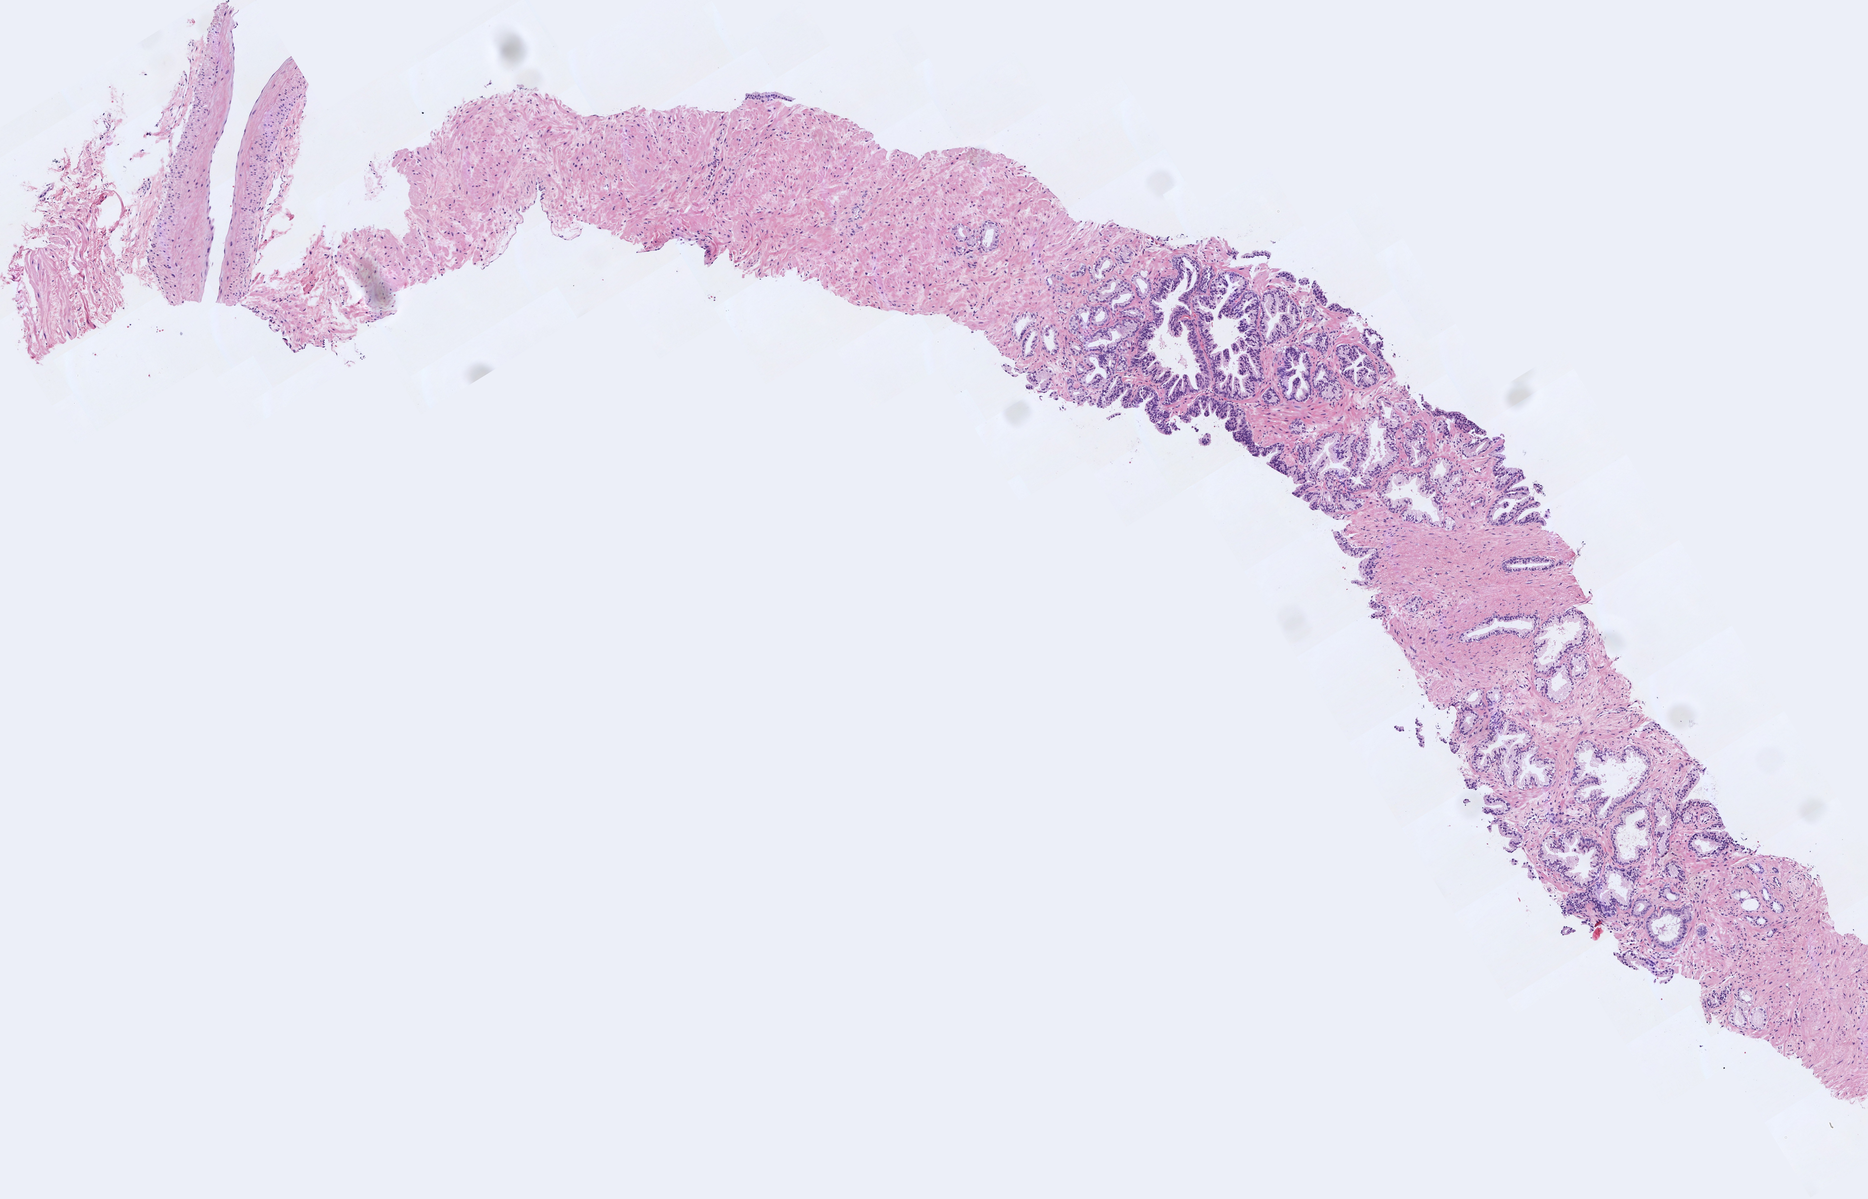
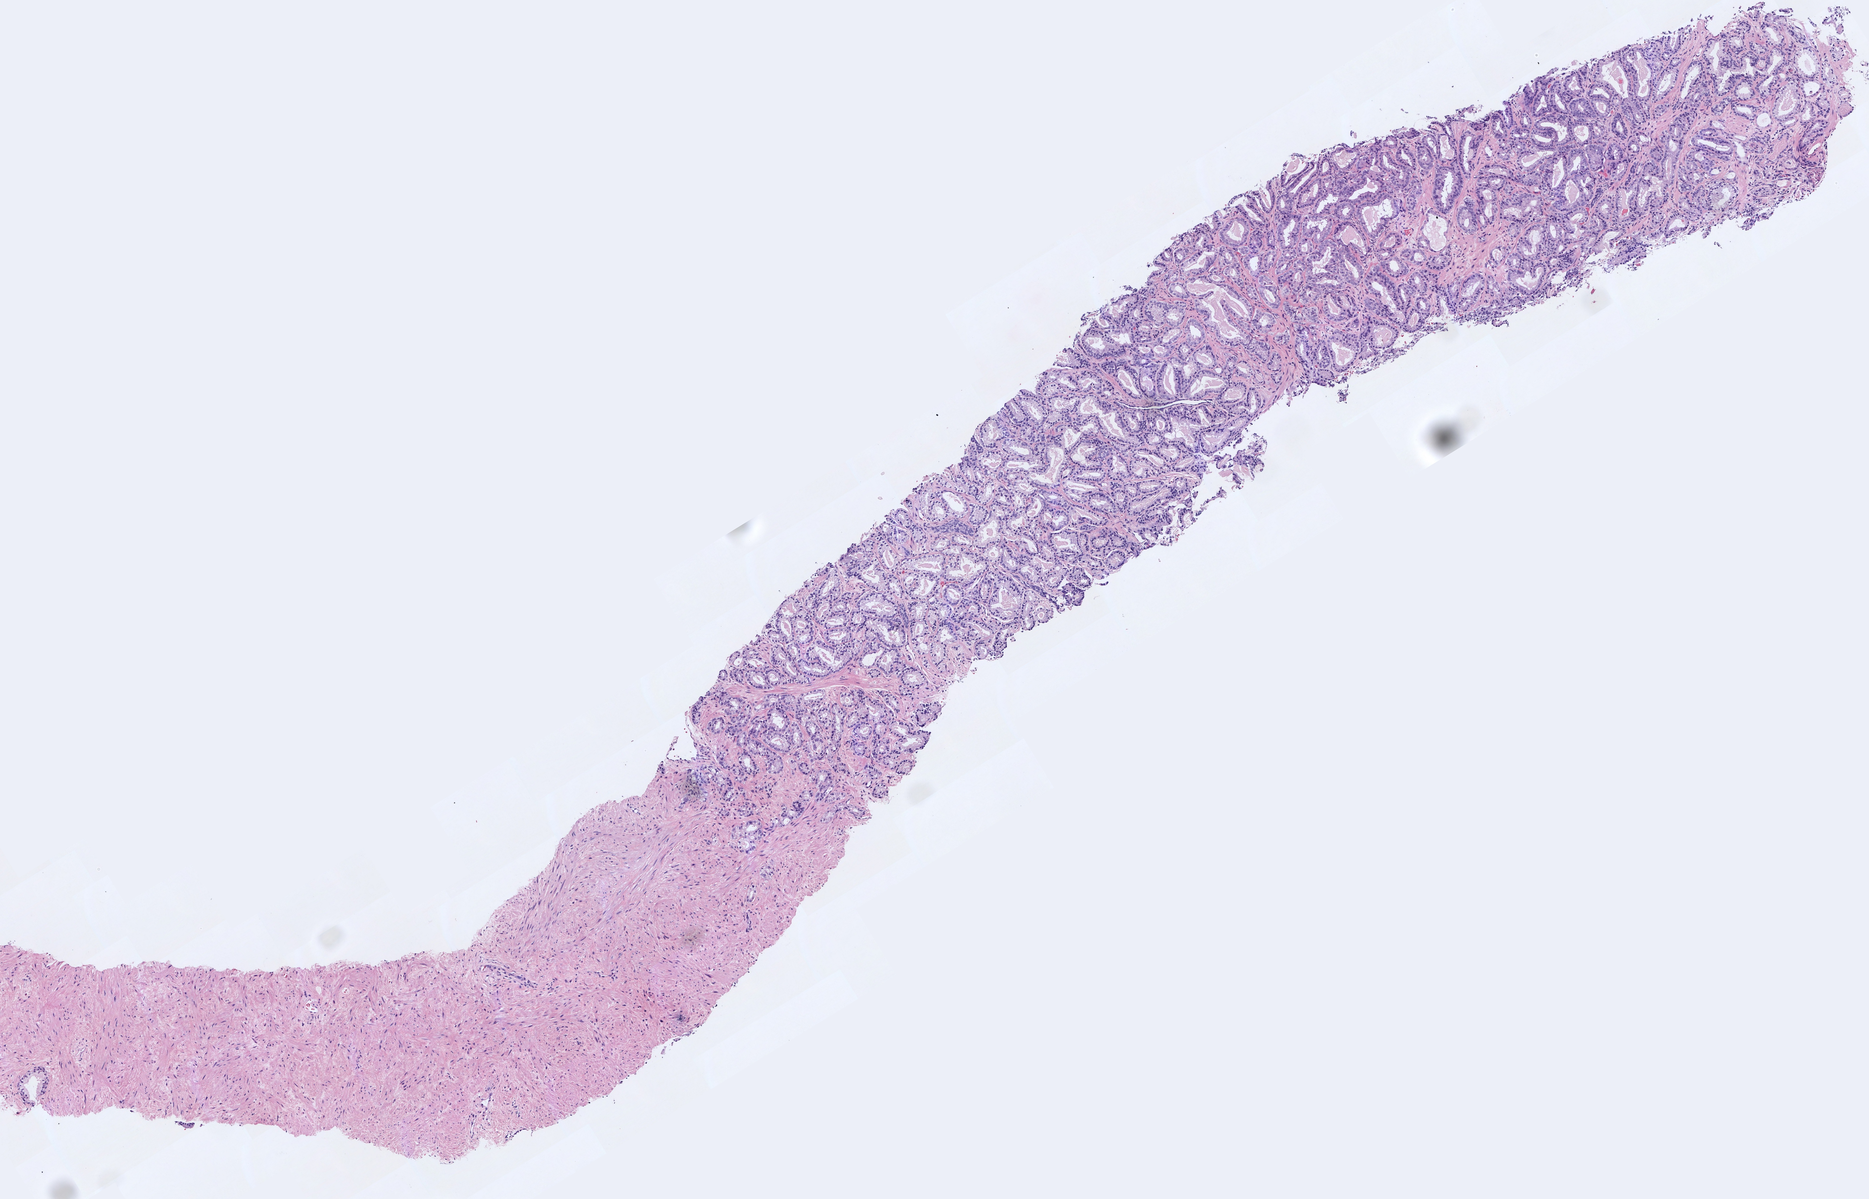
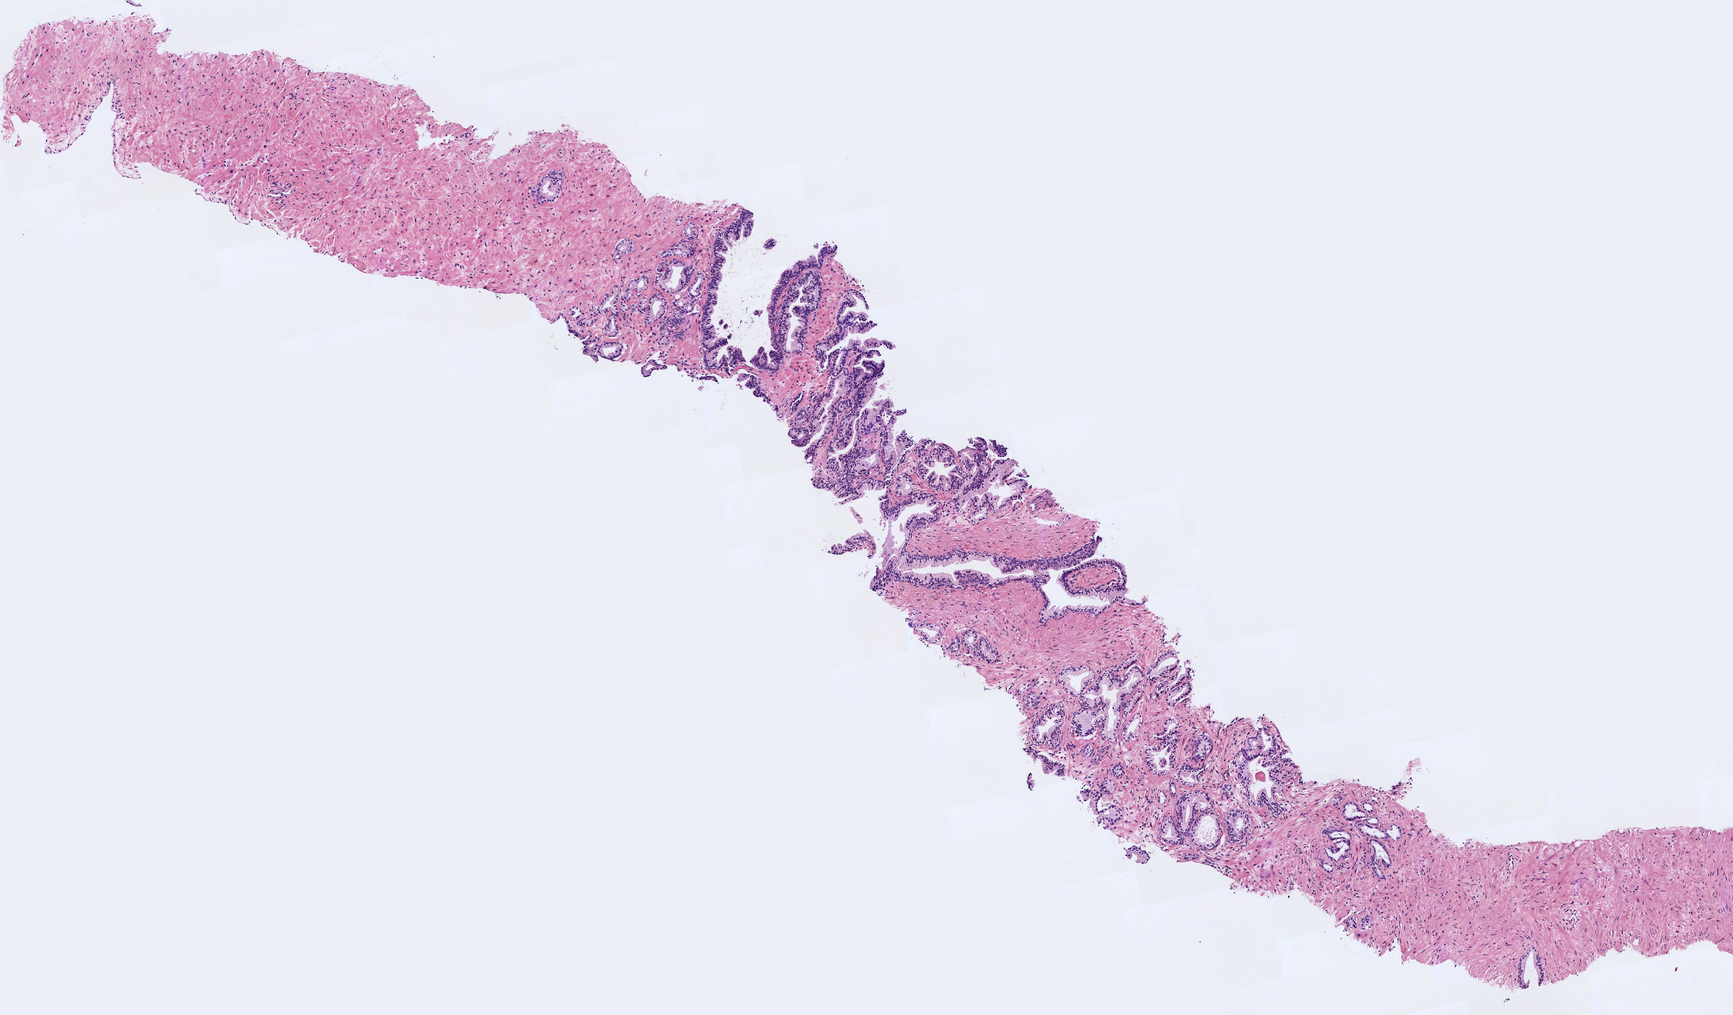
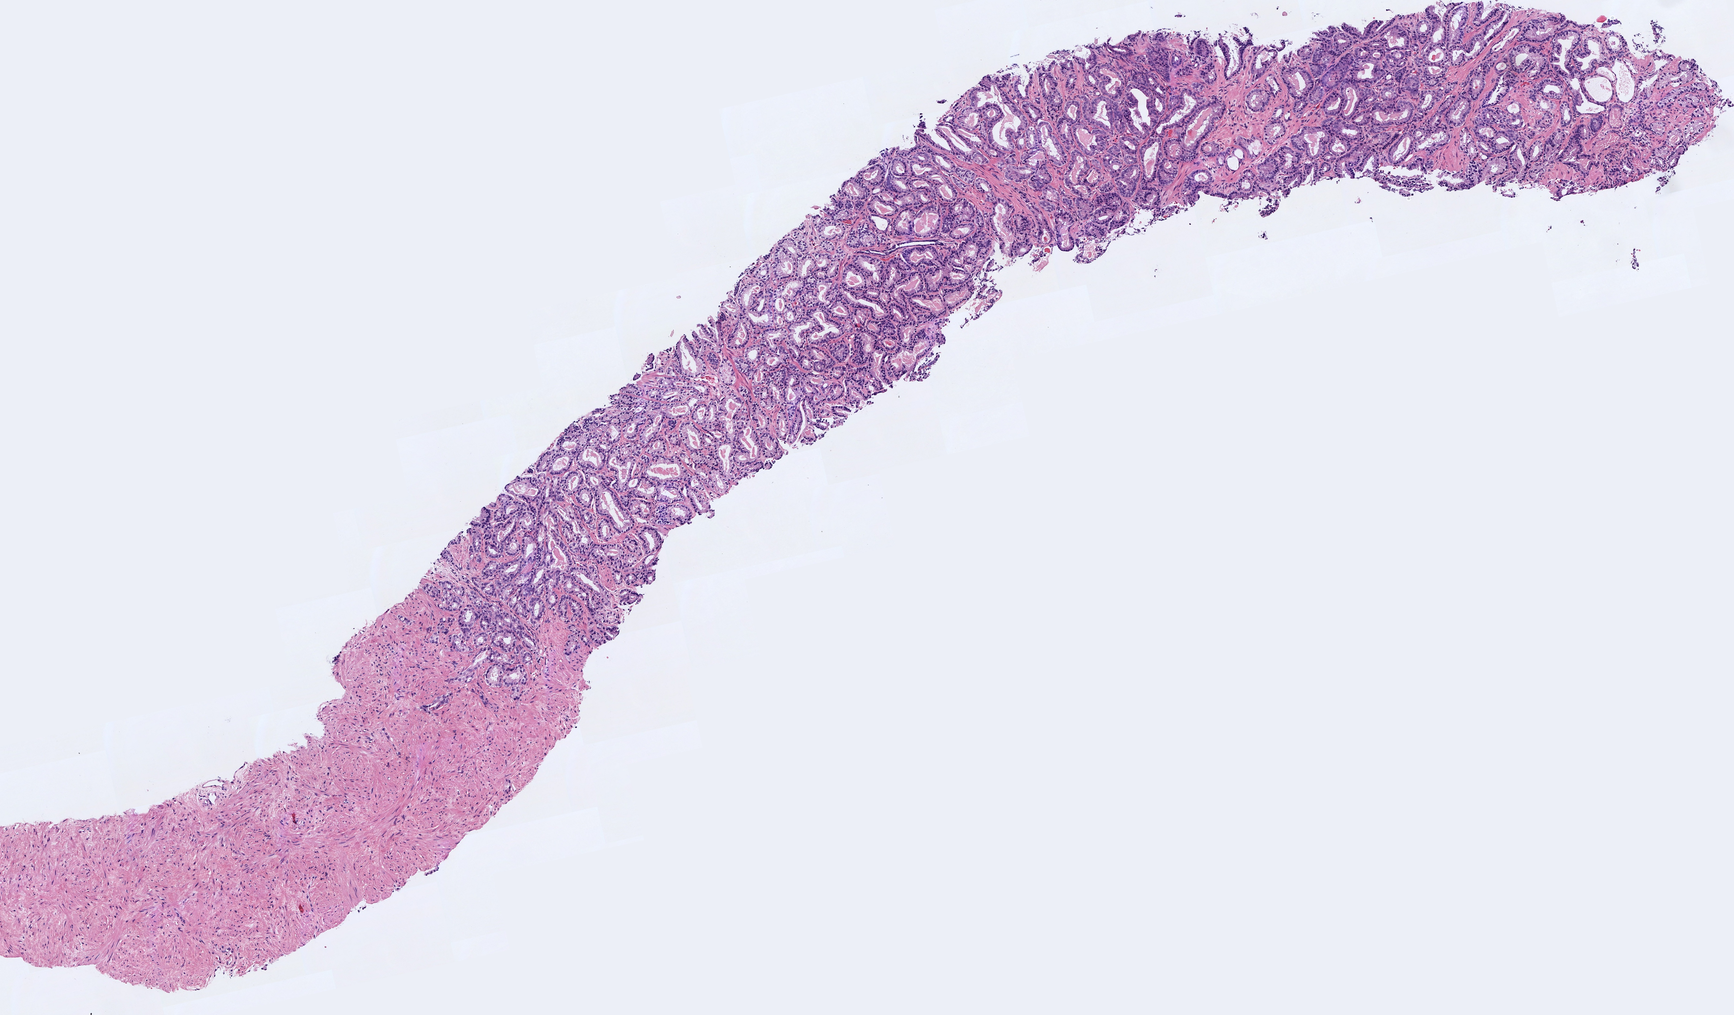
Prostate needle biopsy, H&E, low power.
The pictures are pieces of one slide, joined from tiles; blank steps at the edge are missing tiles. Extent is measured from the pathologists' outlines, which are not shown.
Adenocarcinoma of the prostate. The tumor in these pieces is Gleason pattern 3 and involves about 30% of the tissue.
The biopsy was reported as Gleason score 3+4=7, grade group 2.